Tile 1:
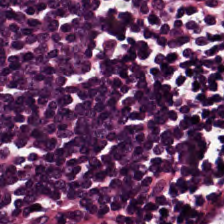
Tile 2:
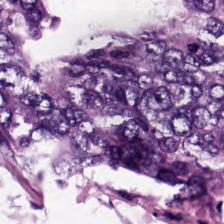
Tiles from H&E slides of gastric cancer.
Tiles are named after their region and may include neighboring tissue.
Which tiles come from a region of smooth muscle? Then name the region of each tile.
None of them.
Tile 1: lymphocyte aggregate.
Tile 2: tumor epithelium.